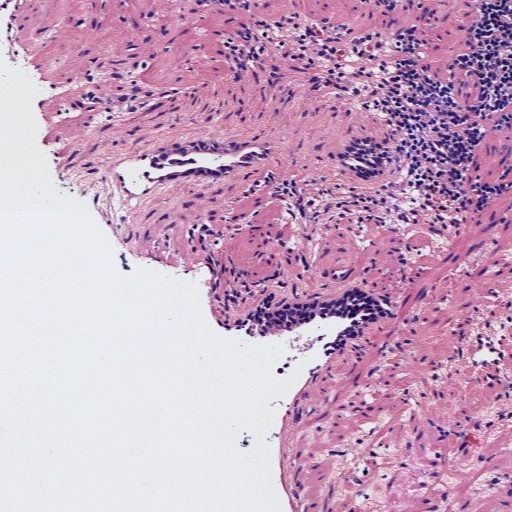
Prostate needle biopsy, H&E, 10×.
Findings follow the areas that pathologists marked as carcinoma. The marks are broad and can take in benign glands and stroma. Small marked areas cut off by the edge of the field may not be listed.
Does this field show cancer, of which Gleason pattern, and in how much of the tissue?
Benign prostatic tissue; no carcinoma.